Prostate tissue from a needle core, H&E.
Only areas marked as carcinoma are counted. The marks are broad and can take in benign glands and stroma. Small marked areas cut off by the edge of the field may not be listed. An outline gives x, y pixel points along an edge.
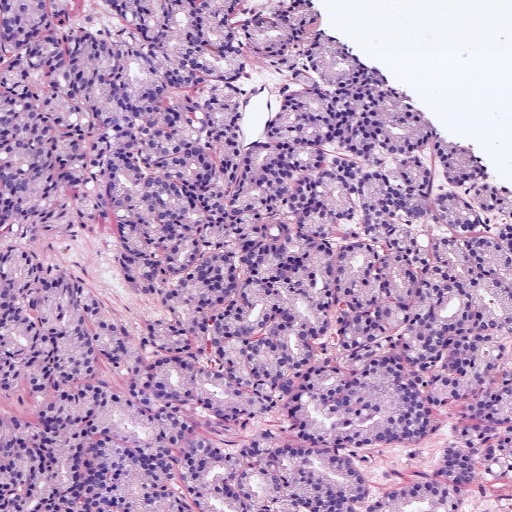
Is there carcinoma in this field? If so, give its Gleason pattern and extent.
Yes: adenocarcinoma, Gleason pattern 4.
Pattern 4 in nearly all of the tissue.
Pattern 4:
(0, 0) (0, 511) (511, 511) (511, 183) (317, 0)